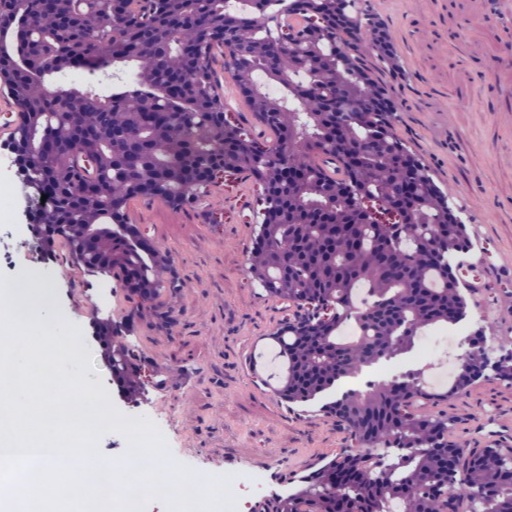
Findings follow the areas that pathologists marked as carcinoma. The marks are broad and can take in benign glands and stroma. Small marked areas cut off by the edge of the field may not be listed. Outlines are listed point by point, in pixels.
Prostate needle biopsy, H&E, 10×.
Diagnosis: adenocarcinoma of the prostate
Gleason pattern 4: about 75% of the tissue
There is a cribriform component.
Pattern 4:
(0, 0) (0, 135) (128, 410) (158, 418) (172, 394) (144, 333) (170, 281) (139, 208) (208, 213) (251, 184) (258, 294) (300, 315) (251, 380) (276, 416) (346, 437) (265, 511) (511, 511) (511, 457) (455, 421) (511, 387) (511, 343) (492, 347) (488, 262) (367, 0)